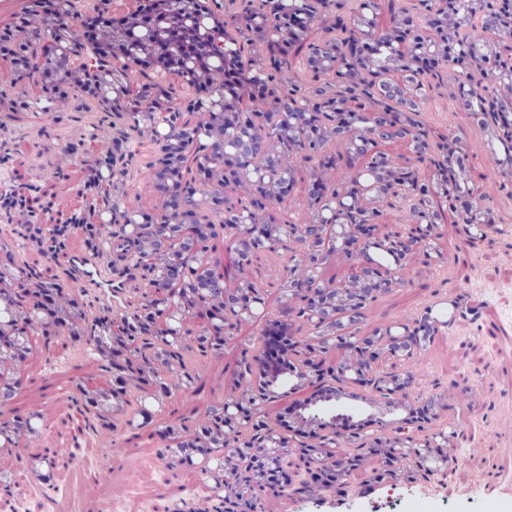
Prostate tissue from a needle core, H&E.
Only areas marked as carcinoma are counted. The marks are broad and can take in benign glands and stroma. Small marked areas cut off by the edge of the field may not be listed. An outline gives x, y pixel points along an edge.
Diagnosis: adenocarcinoma
Gleason pattern 4: about 85% of the tissue
Pattern 4:
(2, 17) (0, 110) (36, 118) (50, 178) (22, 164) (24, 127) (0, 115) (0, 491) (58, 510) (70, 484) (62, 448) (31, 440) (54, 418) (12, 404) (95, 321) (100, 290) (62, 263) (86, 250) (110, 265) (103, 225) (145, 278) (95, 327) (97, 368) (65, 377) (93, 433) (139, 450) (145, 473) (256, 511) (451, 486) (470, 429) (443, 418) (454, 383) (415, 363) (499, 298) (469, 275) (373, 315) (445, 269) (449, 243) (504, 230) (511, 0) (44, 0)